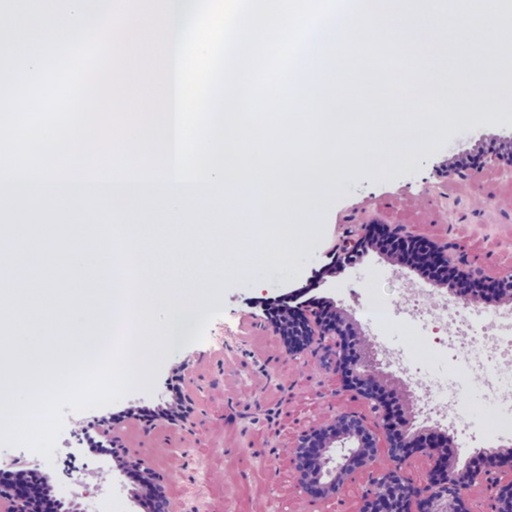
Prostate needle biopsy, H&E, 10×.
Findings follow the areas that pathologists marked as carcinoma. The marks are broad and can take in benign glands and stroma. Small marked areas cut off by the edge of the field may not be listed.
Benign prostatic tissue; no carcinoma.